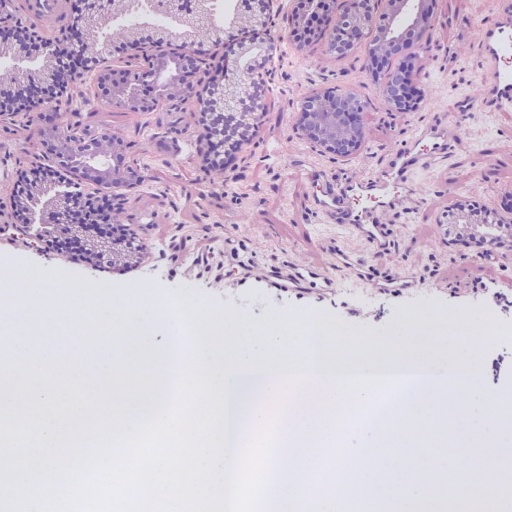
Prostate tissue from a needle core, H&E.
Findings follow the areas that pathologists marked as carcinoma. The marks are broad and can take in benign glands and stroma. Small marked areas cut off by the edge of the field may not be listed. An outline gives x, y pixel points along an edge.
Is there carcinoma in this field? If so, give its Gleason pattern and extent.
Yes: adenocarcinoma of the prostate, Gleason pattern 3.
Pattern 3 in nearly all of the tissue.
Pattern 3:
0,0 0,247 511,318 511,0